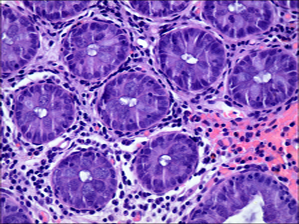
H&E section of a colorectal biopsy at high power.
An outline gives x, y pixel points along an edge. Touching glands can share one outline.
Glands:
0,4 0,70 11,72 22,67 36,52 38,29 29,16
0,192 0,223 34,223 25,206 9,195
34,83 15,93 12,120 28,141 43,143 67,129 73,120 74,105 68,92 59,85
25,0 38,15 54,20 81,13 96,2 96,0
73,152 52,169 51,188 63,205 99,210 116,190 113,168 98,153
85,21 65,35 63,53 76,76 104,76 127,58 128,41 123,31 113,24
108,80 99,115 111,128 123,132 152,128 169,112 168,93 146,74 128,72
130,0 133,8 143,15 165,16 187,5 187,0
178,131 152,136 136,154 134,166 139,182 159,195 176,189 195,169 198,146
170,30 159,40 161,69 183,90 208,88 225,67 221,42 196,28
298,201 277,178 248,171 218,180 186,223 298,223
204,9 216,28 238,37 263,33 269,29 274,16 270,0 206,0
282,49 252,50 235,65 228,83 229,96 259,109 288,99 298,86 298,63
Findings: benign colorectal glands without dysplasia.